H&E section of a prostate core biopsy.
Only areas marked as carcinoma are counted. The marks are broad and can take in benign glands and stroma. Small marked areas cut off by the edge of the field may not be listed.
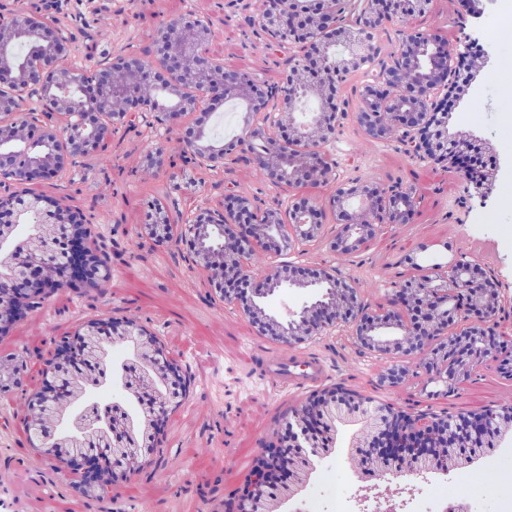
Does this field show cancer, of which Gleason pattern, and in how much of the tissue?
Yes: prostatic adenocarcinoma, Gleason pattern 3.
Pattern 3 in about 55% of the tissue.